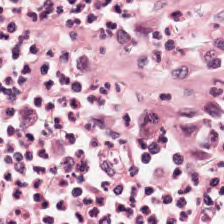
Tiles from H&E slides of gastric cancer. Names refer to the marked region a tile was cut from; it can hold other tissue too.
Tissue type: lymphocyte aggregate.
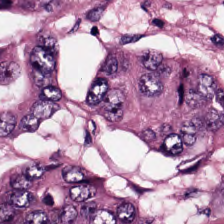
Tissue type: tumor epithelium.
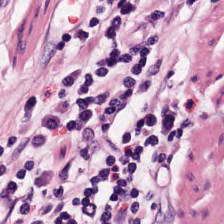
Tissue type: lymphocyte aggregate.
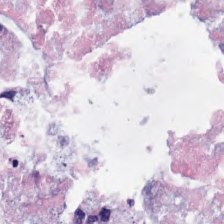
Tissue type: debris.
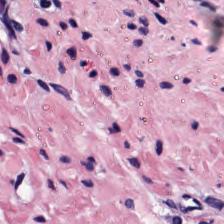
Tissue type: muscle.
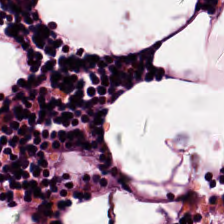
Tissue type: lymphocyte aggregate.
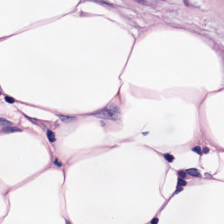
Tissue type: adipose tissue.
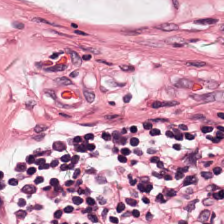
Tissue type: lymphocyte aggregate.